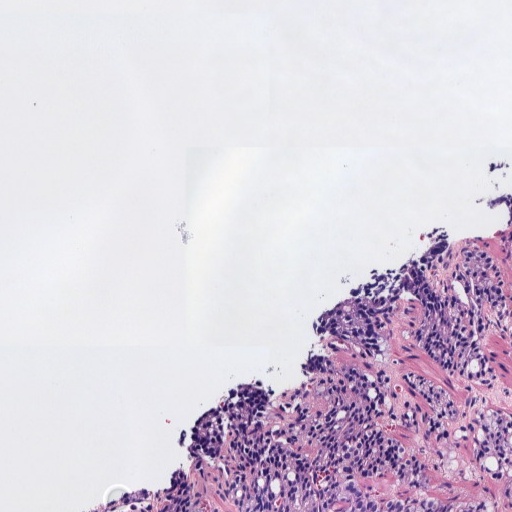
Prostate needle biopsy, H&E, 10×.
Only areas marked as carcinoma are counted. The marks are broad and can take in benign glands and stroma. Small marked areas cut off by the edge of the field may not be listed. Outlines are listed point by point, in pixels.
Adenocarcinoma, Gleason pattern 4 in about 75% of the tissue.
Pattern 4:
(511, 249) (277, 395) (234, 465) (168, 511) (511, 511)